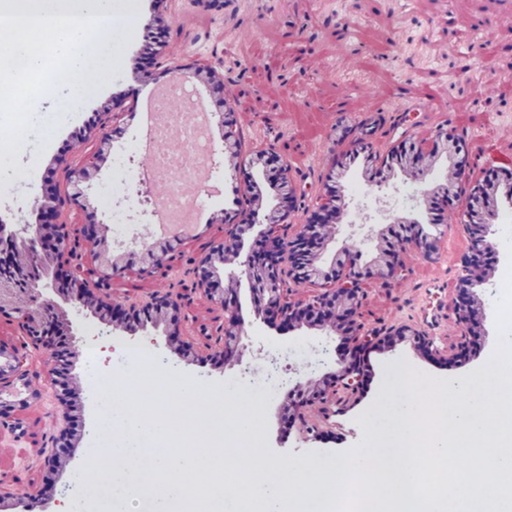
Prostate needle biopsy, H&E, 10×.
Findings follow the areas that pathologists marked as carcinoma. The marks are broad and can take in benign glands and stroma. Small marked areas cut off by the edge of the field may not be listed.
No carcinoma. Benign prostate.